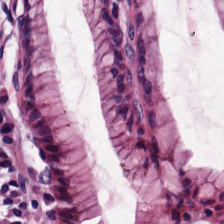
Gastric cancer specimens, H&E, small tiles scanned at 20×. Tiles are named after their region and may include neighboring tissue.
Normal mucosa.
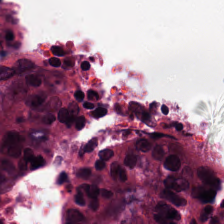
Tumor epithelium.
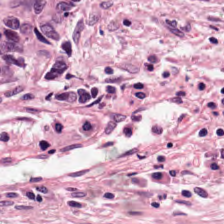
Stroma.
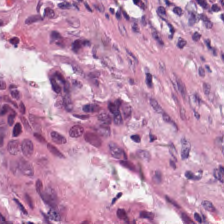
Stroma.
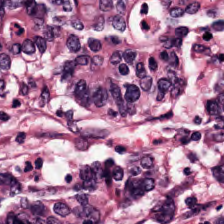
Tumor epithelium.
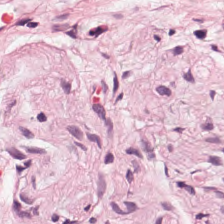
Stroma.
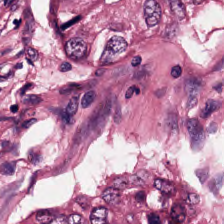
Tumor epithelium.
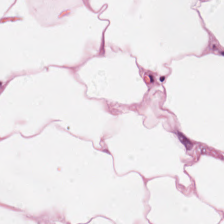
Adipose tissue.